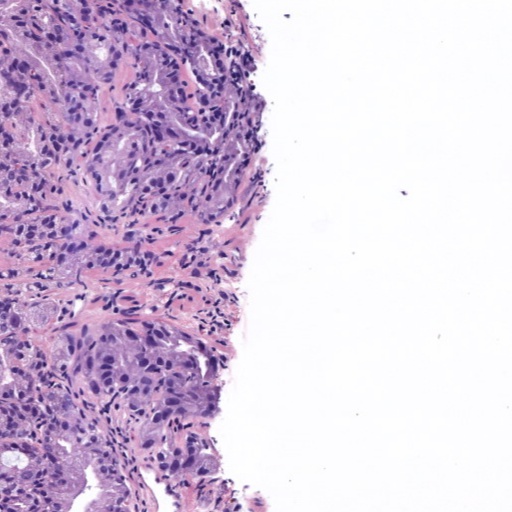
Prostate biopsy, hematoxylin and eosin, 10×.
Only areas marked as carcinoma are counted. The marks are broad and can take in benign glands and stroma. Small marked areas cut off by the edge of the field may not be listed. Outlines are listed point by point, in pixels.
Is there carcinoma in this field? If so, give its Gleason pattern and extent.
Yes: adenocarcinoma of the prostate, Gleason pattern 4.
Pattern 4 in nearly all of the tissue.
Pattern 4:
0,0 0,511 223,511 198,401 248,202 226,6